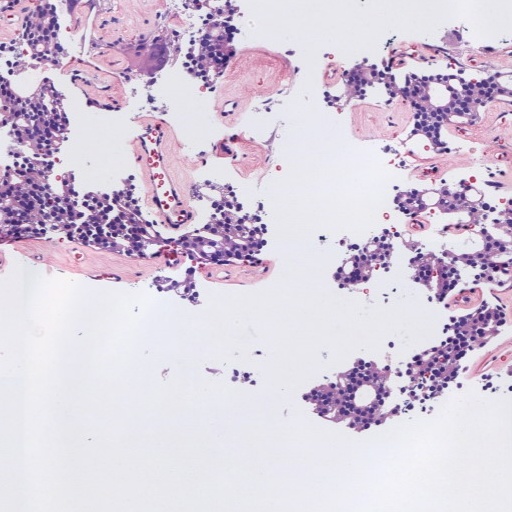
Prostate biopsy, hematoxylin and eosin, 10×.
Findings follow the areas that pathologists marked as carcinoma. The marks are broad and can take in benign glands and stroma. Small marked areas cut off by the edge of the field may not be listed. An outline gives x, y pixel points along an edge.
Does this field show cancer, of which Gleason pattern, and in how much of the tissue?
Yes: adenocarcinoma of the prostate, Gleason pattern 4.
Pattern 4 in about 75% of the tissue.
There is a cribriform component.
Pattern 4:
(0, 0) (0, 275) (11, 257) (22, 257) (48, 275) (116, 285) (156, 272) (215, 268) (229, 260) (277, 267) (268, 255) (270, 237) (263, 236) (263, 225) (228, 194) (185, 194) (177, 219) (167, 229) (139, 225) (125, 199) (104, 185) (48, 181) (48, 139) (66, 104) (74, 110) (125, 110) (126, 104) (165, 87) (202, 87) (211, 96) (233, 92) (245, 70) (237, 9) (229, 2) (236, 0) (155, 0) (160, 22) (154, 27) (74, 35) (73, 41) (66, 40) (69, 33) (87, 23) (104, 0)
(460, 23) (436, 40) (392, 33) (380, 55) (364, 54) (344, 70) (347, 126) (417, 185) (389, 199) (372, 240) (344, 255) (329, 278) (339, 291) (367, 298) (374, 276) (387, 275) (404, 252) (407, 279) (444, 310) (439, 341) (366, 384) (299, 394) (314, 416) (357, 435) (407, 414) (430, 416) (437, 399) (466, 382) (487, 387) (511, 375) (511, 61) (500, 61) (490, 42) (472, 43)